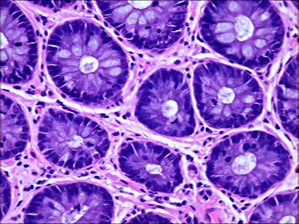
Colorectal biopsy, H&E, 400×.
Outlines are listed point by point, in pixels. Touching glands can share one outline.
Glands:
(0, 0) (0, 80) (26, 82) (36, 63) (34, 32) (11, 0)
(0, 95) (0, 159) (21, 151) (29, 136) (20, 107) (9, 98)
(112, 200) (105, 189) (86, 182) (50, 186) (23, 210) (24, 223) (110, 223)
(47, 111) (39, 125) (38, 138) (39, 148) (51, 163) (76, 169) (104, 155) (109, 141) (106, 131) (95, 122) (74, 113)
(54, 28) (46, 65) (55, 84) (84, 103) (116, 98) (127, 79) (127, 61) (119, 45) (87, 20) (76, 19)
(95, 0) (107, 21) (139, 48) (168, 47) (181, 35) (187, 0)
(122, 144) (120, 166) (131, 179) (154, 191) (171, 192) (181, 182) (178, 155) (150, 142) (126, 141)
(159, 69) (139, 88) (135, 115) (159, 133) (188, 135) (194, 128) (194, 119) (185, 78) (178, 71)
(196, 67) (195, 98) (208, 125) (237, 127) (260, 113) (262, 90) (247, 70) (213, 61)
(209, 0) (199, 21) (208, 44) (233, 63) (250, 68) (266, 64) (283, 36) (280, 18) (268, 0)
(232, 132) (214, 147) (207, 162) (207, 177) (217, 187) (255, 197) (282, 179) (289, 166) (287, 152) (277, 138) (265, 132)
(298, 191) (277, 195) (276, 202) (273, 198) (263, 202) (254, 210) (250, 223) (298, 223)
(296, 53) (285, 64) (284, 73) (277, 86) (277, 109) (285, 129) (298, 137) (298, 53)
Findings: benign colorectal glands without dysplasia.